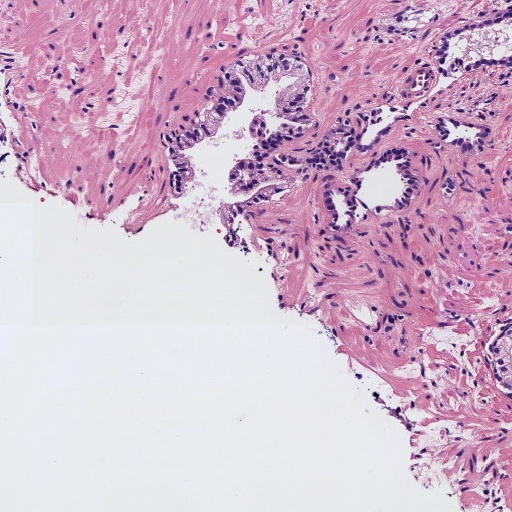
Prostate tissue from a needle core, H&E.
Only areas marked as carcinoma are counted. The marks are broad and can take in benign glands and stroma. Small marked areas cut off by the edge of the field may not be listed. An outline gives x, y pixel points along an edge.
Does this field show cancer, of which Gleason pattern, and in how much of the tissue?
Benign prostatic tissue; no carcinoma.